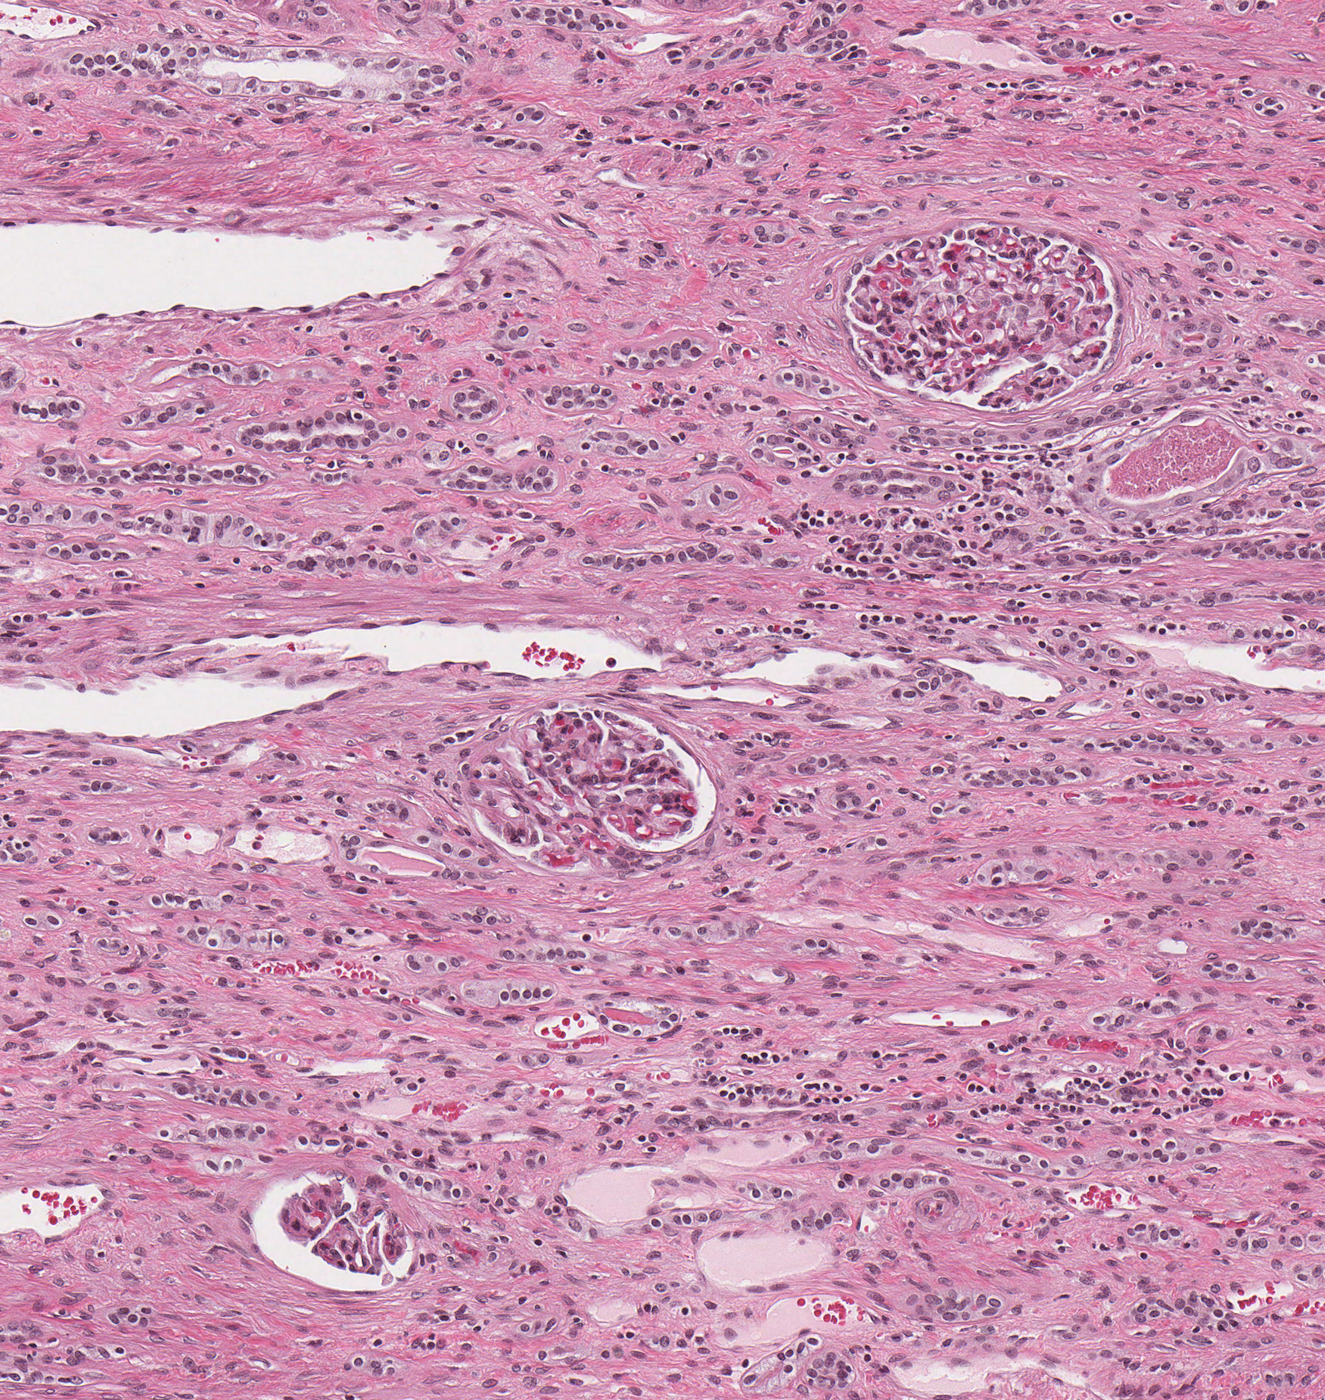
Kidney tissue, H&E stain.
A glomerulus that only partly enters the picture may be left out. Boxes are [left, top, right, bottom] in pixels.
3 glomeruli, none sclerotic.
Non-sclerosed:
- [241, 1160, 432, 1299]
- [468, 690, 725, 887]
- [841, 216, 1138, 419]